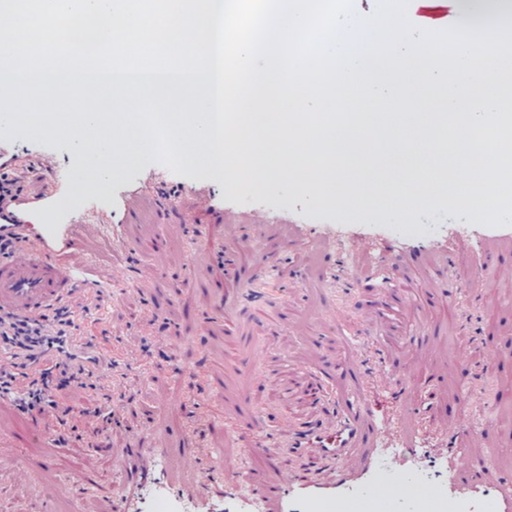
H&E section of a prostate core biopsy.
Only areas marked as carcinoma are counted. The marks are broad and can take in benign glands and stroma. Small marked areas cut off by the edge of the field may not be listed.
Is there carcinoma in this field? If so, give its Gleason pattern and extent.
No carcinoma. Benign prostate.